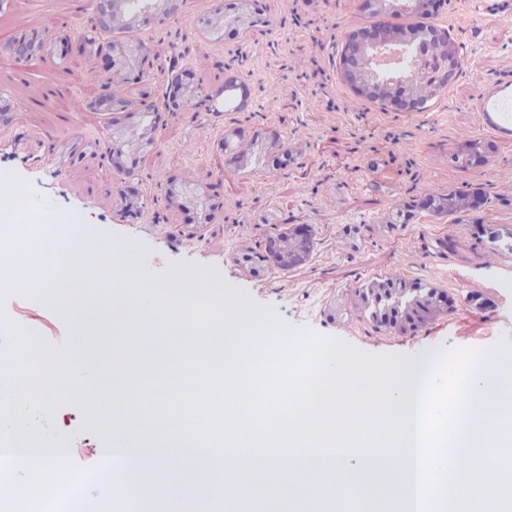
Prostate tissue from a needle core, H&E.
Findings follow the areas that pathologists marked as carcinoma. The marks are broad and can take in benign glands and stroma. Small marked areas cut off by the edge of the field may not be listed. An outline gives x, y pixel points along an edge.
Diagnosis: prostatic adenocarcinoma
Gleason pattern 3: nearly all of the tissue
Pattern 3:
0,0 43,163 382,347 467,318 426,256 511,244 511,0